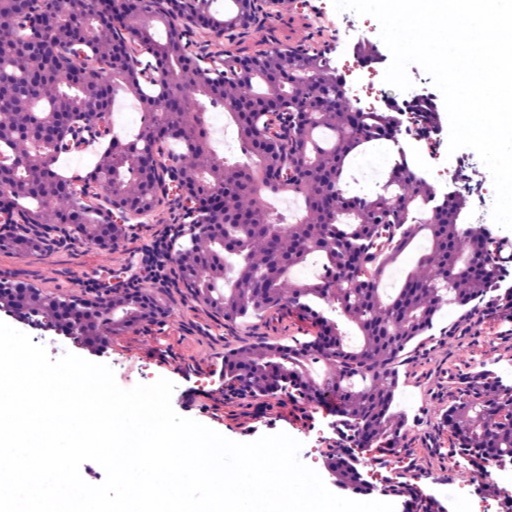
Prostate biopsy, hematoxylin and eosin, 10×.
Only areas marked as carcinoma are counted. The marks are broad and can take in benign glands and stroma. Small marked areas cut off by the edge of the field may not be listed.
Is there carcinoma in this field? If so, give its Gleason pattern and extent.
Yes: prostatic adenocarcinoma, Gleason pattern 4.
Pattern 4 in about 20% of the tissue.
There is a cribriform component.